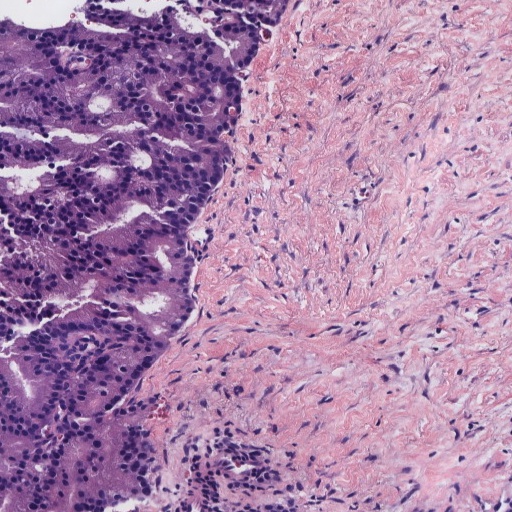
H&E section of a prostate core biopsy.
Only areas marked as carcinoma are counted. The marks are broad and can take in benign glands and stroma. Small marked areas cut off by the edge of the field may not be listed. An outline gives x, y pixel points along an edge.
Adenocarcinoma of the prostate, Gleason pattern 4 in about 40% of the tissue.
There is a cribriform component.
Pattern 4:
293,0 99,0 60,30 0,26 0,511 152,492 152,434 119,397 187,319 243,88